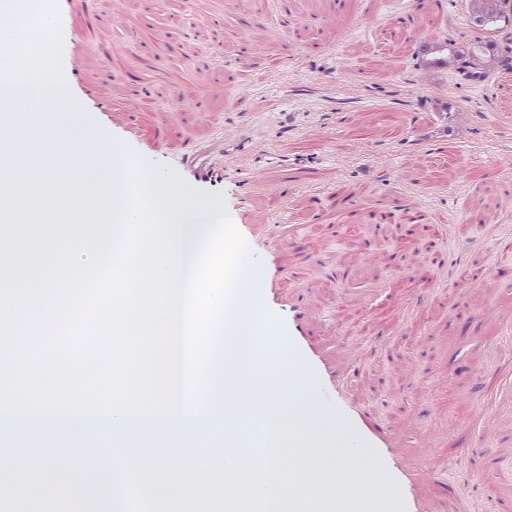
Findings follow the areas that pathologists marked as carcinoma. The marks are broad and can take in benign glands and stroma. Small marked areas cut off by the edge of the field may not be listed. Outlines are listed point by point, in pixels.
Prostate tissue from a needle core, H&E.
Prostatic adenocarcinoma, Gleason pattern 4 in under 5% of the tissue.
Cribriform pattern: absent.
Pattern 4:
(411, 53) (410, 62) (415, 69) (442, 75) (446, 82) (449, 72) (459, 73) (475, 83) (491, 82) (493, 71) (511, 74) (511, 51) (501, 41) (502, 36) (509, 32) (511, 0) (464, 1) (465, 17) (471, 26) (484, 36) (480, 41) (468, 43) (448, 37) (423, 38) (416, 43)